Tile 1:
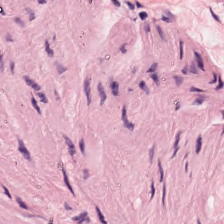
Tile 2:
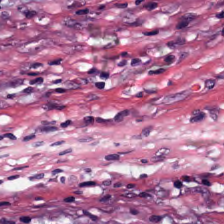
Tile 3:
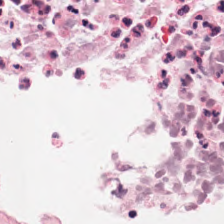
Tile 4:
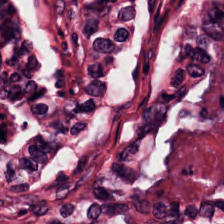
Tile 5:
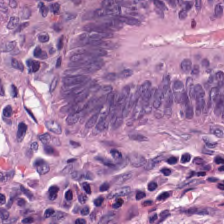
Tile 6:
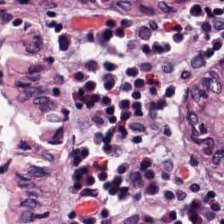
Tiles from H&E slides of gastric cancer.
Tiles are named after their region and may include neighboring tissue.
Tile 1: muscle.
Tile 2: stroma.
Tile 3: debris.
Tile 4: tumor epithelium.
Tile 5: tumor epithelium.
Tile 6: normal mucosa.